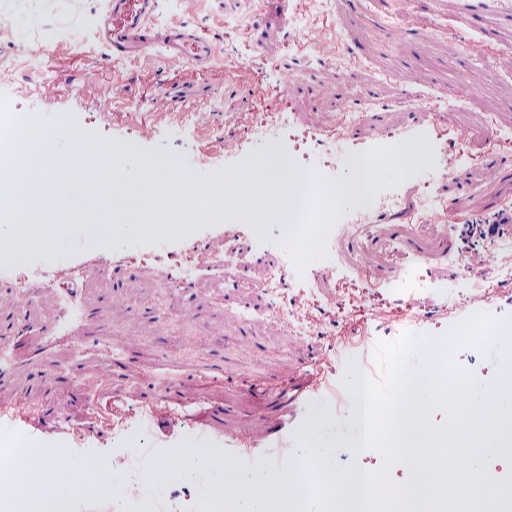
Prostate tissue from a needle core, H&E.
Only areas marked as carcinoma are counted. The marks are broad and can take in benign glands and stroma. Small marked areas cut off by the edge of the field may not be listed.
Benign prostatic tissue; no carcinoma.